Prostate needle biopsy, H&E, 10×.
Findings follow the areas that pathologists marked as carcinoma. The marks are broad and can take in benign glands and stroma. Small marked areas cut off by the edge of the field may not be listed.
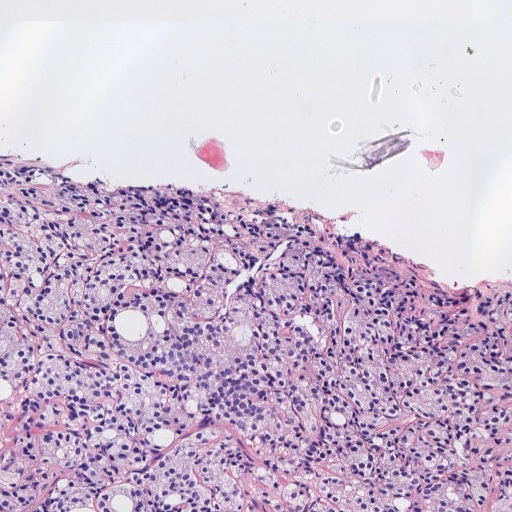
Adenocarcinoma, Gleason pattern 4 in about 90% of the tissue.